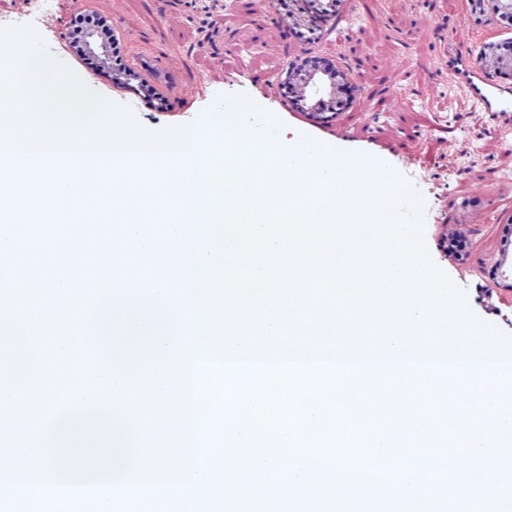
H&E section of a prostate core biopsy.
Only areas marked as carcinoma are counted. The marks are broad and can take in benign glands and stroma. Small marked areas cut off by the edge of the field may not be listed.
Adenocarcinoma of the prostate, Gleason pattern 3 in about 10% of the tissue.